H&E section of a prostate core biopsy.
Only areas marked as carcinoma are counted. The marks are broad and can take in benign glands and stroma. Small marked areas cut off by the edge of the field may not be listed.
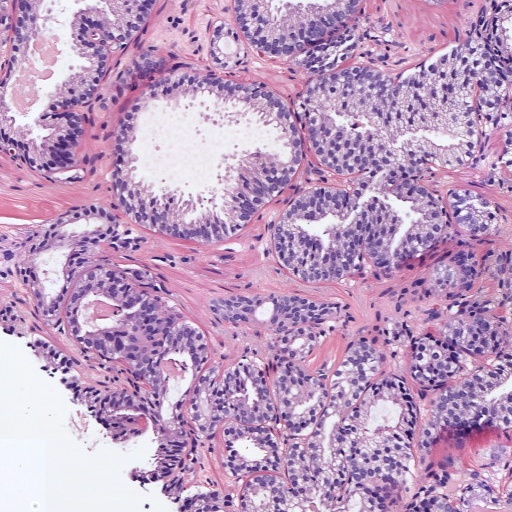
Adenocarcinoma of the prostate, Gleason pattern 3 in about 30% of the tissue.